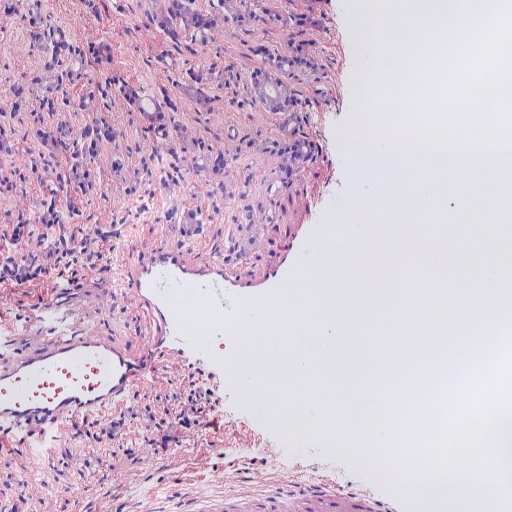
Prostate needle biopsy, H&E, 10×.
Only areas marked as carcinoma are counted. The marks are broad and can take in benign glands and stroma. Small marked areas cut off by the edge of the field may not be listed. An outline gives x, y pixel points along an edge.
Prostatic adenocarcinoma, Gleason pattern 5 in about 70% of the tissue.
Pattern 5:
(218, 409) (198, 383) (153, 371) (117, 395) (45, 411) (0, 428) (0, 473) (17, 468) (27, 458) (45, 463) (66, 450) (107, 458) (118, 466) (180, 464) (202, 440) (210, 438)
(313, 0) (0, 0) (0, 380) (100, 317) (119, 269) (232, 267) (302, 208) (324, 85)